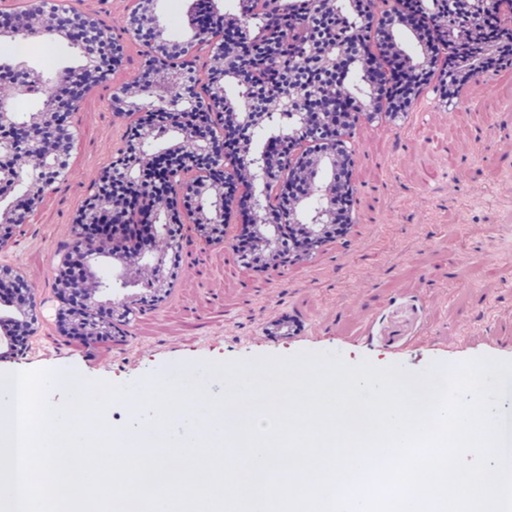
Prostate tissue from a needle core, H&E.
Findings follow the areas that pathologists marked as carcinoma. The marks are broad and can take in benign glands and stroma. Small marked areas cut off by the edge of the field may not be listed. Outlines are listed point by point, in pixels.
Diagnosis: prostatic adenocarcinoma
Gleason pattern 4: about 50% of the tissue
Gleason pattern 3: about 10% of the tissue
There is a cribriform component.
Pattern 4:
63,1 34,0 0,9 0,39 13,43 59,38 78,52 77,63 54,70 37,68 25,58 0,59 0,252 66,183 82,154 74,113 88,91 112,80 123,62 124,42 112,25
368,0 234,0 233,8 184,0 184,37 168,36 161,0 135,3 130,39 153,56 108,94 111,112 133,122 52,257 53,292 38,303 52,332 79,350 111,352 133,339 128,325 170,300 186,259 178,182 187,168 221,167 225,137 243,215 233,265 259,273 292,261 272,193 293,152 306,142 353,145 357,121 373,129 385,122 387,68 373,48
391,0 395,11 422,16 435,28 443,56 438,78 444,110 451,110 470,81 504,73 511,65 511,30 498,18 498,8 505,3 511,9 511,0
Pattern 3:
7,261 0,263 0,362 2,364 4,362 18,362 15,361 23,355 28,342 38,336 41,329 39,318 41,316 37,315 37,303 26,275
228,172 205,173 193,177 186,186 185,203 189,222 208,250 223,243 229,233 229,223 236,208 237,185
336,143 317,144 304,151 283,184 281,215 292,241 303,250 317,252 347,234 354,221 351,154
391,8 381,16 375,40 376,50 388,68 390,102 387,120 392,128 399,128 407,121 419,97 431,89 438,75 441,56 430,28 419,22 417,16 398,13